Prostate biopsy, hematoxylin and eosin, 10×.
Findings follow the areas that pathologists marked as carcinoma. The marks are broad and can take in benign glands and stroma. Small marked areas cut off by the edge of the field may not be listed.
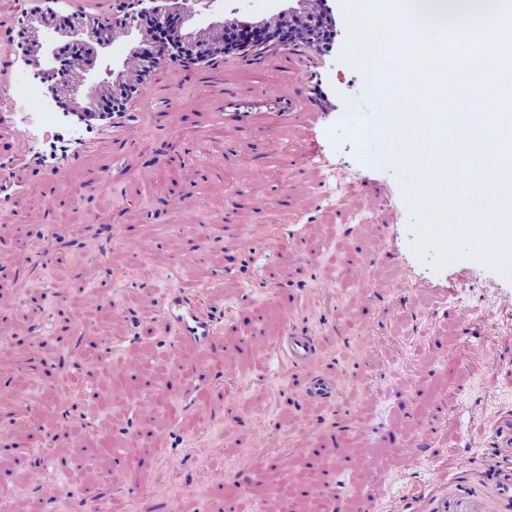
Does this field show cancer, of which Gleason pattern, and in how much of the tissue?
No carcinoma. Benign prostate.